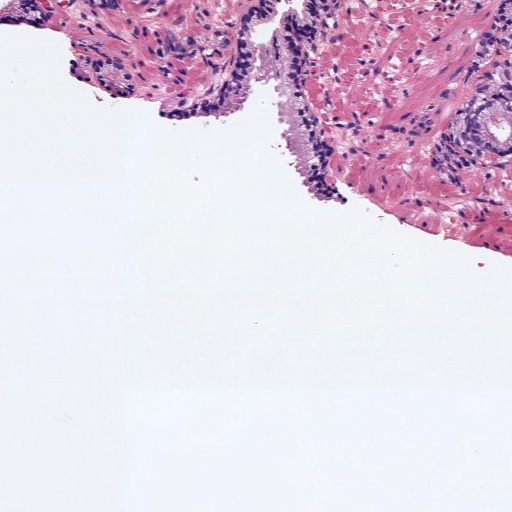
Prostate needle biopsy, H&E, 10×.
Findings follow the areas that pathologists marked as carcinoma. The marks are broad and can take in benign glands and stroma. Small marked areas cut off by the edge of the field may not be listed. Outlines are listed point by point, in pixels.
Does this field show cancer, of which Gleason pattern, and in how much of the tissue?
Yes: adenocarcinoma, Gleason pattern 4.
Pattern 4 in about 15% of the tissue.
No cribriform glands.
Pattern 4:
511,0 494,0 471,30 465,47 470,68 492,72 488,84 494,91 462,101 435,125 426,141 431,165 448,180 483,179 511,161